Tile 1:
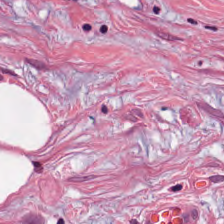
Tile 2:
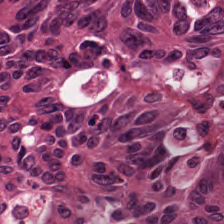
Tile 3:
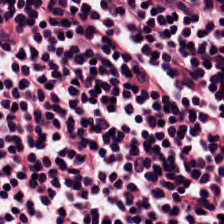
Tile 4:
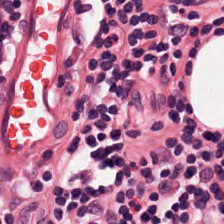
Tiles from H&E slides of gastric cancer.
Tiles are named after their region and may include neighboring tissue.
Tile 1: stroma.
Tile 2: tumor epithelium.
Tile 3: lymphocyte aggregate.
Tile 4: lymphocyte aggregate.